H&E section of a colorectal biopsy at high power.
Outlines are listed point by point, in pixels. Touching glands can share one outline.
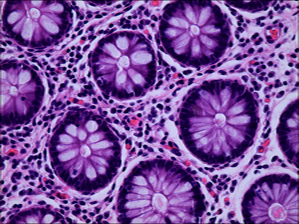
Crypts:
0,64 0,123 17,124 29,120 39,108 43,94 41,80 27,66
8,0 3,11 3,29 8,37 31,47 49,45 64,33 71,11 65,0
7,223 67,223 66,220 59,213 45,208 31,208 22,210 16,214 11,215
69,107 64,123 51,137 50,155 68,184 77,190 95,189 110,181 120,165 117,138 100,116
140,33 111,34 95,47 91,67 97,84 105,93 119,98 143,95 143,90 154,82 153,53 148,40
119,188 119,223 198,223 204,210 199,184 170,160 140,162
165,6 159,30 163,45 174,58 198,66 223,54 230,33 225,14 211,0 174,0
204,81 181,109 182,137 202,160 221,163 237,157 252,143 255,105 243,85
298,181 287,174 271,174 257,180 246,191 242,201 244,223 298,223
290,103 281,115 277,132 283,151 298,167 298,100
Findings: bland colorectal crypts without dysplasia.